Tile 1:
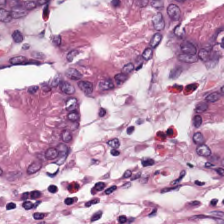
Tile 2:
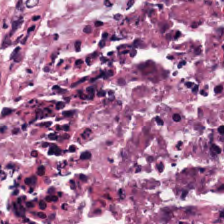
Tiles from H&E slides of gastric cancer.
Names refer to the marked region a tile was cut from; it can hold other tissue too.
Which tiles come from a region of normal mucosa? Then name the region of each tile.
Tile 1.
Tile 1: normal mucosa.
Tile 2: debris.